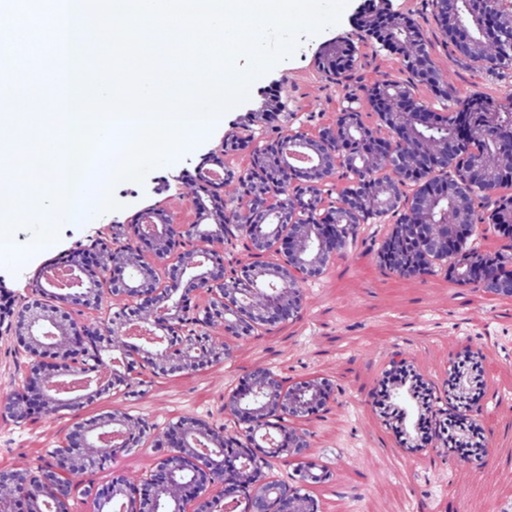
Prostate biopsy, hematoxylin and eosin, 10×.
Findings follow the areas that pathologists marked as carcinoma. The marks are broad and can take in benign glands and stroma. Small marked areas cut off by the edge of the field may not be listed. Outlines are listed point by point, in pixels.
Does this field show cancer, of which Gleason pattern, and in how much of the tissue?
Yes: adenocarcinoma, Gleason pattern 3.
Pattern 3 in about 80% of the tissue.
Pattern 3:
511,0 373,1 228,143 8,291 0,511 336,511 309,471 337,376 266,340 363,295 511,308